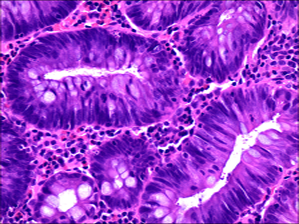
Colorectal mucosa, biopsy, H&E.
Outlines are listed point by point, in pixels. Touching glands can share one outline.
Diagnosis: low-grade dysplasia (intraepithelial neoplasia).
Epithelium:
(0, 40) (12, 40) (58, 22) (80, 0) (0, 0)
(0, 116) (1, 218) (9, 207) (16, 206) (24, 199) (25, 189) (34, 181) (32, 178) (34, 164) (32, 157) (27, 154) (25, 142) (17, 136) (11, 125)
(3, 76) (11, 111) (48, 130) (93, 121) (149, 124) (178, 87) (159, 42) (102, 28) (38, 38)
(58, 172) (43, 184) (35, 214) (42, 223) (81, 223) (93, 211) (96, 188) (84, 172)
(298, 100) (285, 89) (224, 92) (171, 161) (158, 166) (156, 147) (127, 131) (101, 146) (89, 170) (110, 208) (129, 206) (142, 191) (149, 223) (232, 223) (278, 169) (298, 161)
(125, 0) (130, 19) (149, 30) (165, 29) (212, 2) (213, 7) (185, 30) (179, 50) (192, 75) (214, 82) (231, 76) (248, 45) (262, 36) (264, 12) (256, 0)
(298, 177) (285, 183) (275, 192) (273, 200) (265, 211) (264, 223) (298, 223)